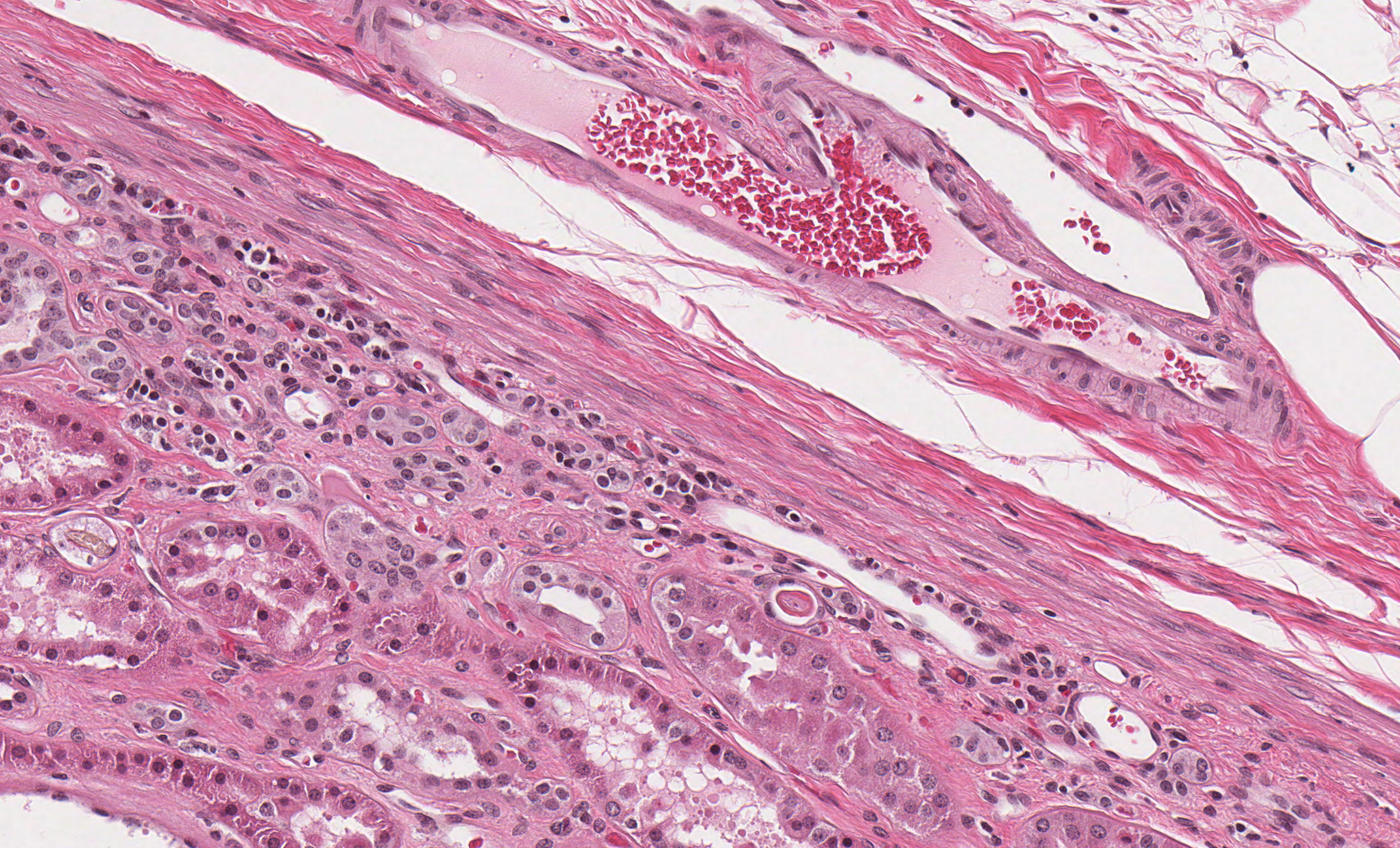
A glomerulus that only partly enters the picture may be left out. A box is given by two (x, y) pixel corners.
Section of human kidney stained with H&E.
This field holds no glomerulus.